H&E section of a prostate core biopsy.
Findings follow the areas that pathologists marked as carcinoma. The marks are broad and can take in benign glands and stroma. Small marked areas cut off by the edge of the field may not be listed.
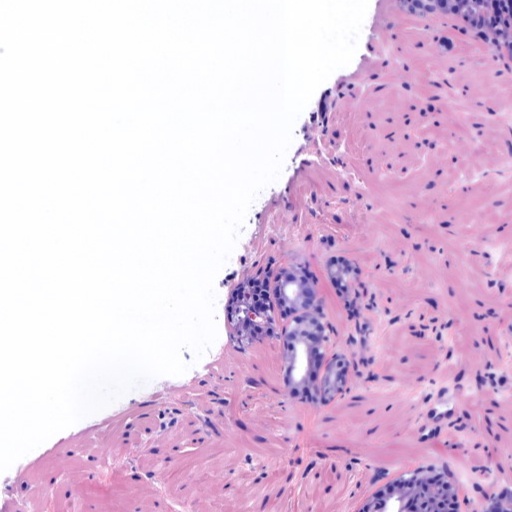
Adenocarcinoma, Gleason pattern 4 in about 20% of the tissue.